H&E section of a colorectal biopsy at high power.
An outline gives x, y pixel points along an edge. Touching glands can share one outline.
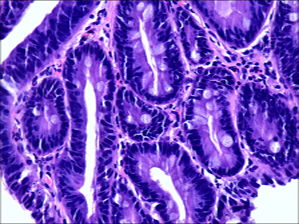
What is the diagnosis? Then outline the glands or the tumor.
Low-grade intraepithelial neoplasia.
Glands:
32,0 0,0 0,38 5,37 20,20 21,13
92,0 61,0 0,64 0,175 5,178 18,200 32,211 36,223 57,222 43,206 43,198 35,196 25,183 27,179 20,176 20,165 14,165 11,162 13,159 9,155 11,145 3,128 4,118 8,112 4,107 7,91 16,81 23,78 27,71 32,71 47,58 69,34 68,25 75,23 87,13
52,78 45,78 33,87 23,118 28,127 27,138 35,147 44,150 61,144 67,129 67,117 60,96 62,88 60,82
84,44 75,48 63,66 76,126 71,136 72,158 59,165 60,182 76,223 107,223 103,168 111,160 109,146 114,138 108,123 113,76 101,50
114,182 112,195 115,203 112,212 114,223 157,223 138,208 131,191 120,180
122,0 118,6 121,29 114,32 123,75 147,99 167,100 175,94 181,70 170,26 165,22 165,2
120,89 117,104 121,115 121,126 132,139 141,140 157,136 162,128 170,122 156,110 150,110 130,91 124,88
133,144 124,158 125,171 149,201 158,203 156,208 165,222 203,221 213,191 211,183 189,163 187,153 180,155 178,145 168,142
179,7 177,12 177,26 182,35 181,41 184,51 193,63 203,63 205,53 208,51 203,35 204,32 188,16 187,12
211,66 203,74 197,94 190,97 188,138 204,164 219,174 232,175 243,165 225,99 234,78 227,69
195,1 225,40 238,45 254,37 270,0
298,173 290,175 284,181 265,176 261,179 252,178 249,181 242,179 236,185 231,184 226,190 232,197 229,199 223,195 219,197 218,212 213,223 244,223 252,209 248,199 256,195 256,190 261,184 272,182 284,184 292,178 298,178
245,85 238,129 255,156 271,166 287,162 292,149 298,147 296,120 276,95 270,95 266,89
280,0 271,47 282,57 284,73 298,88 298,0